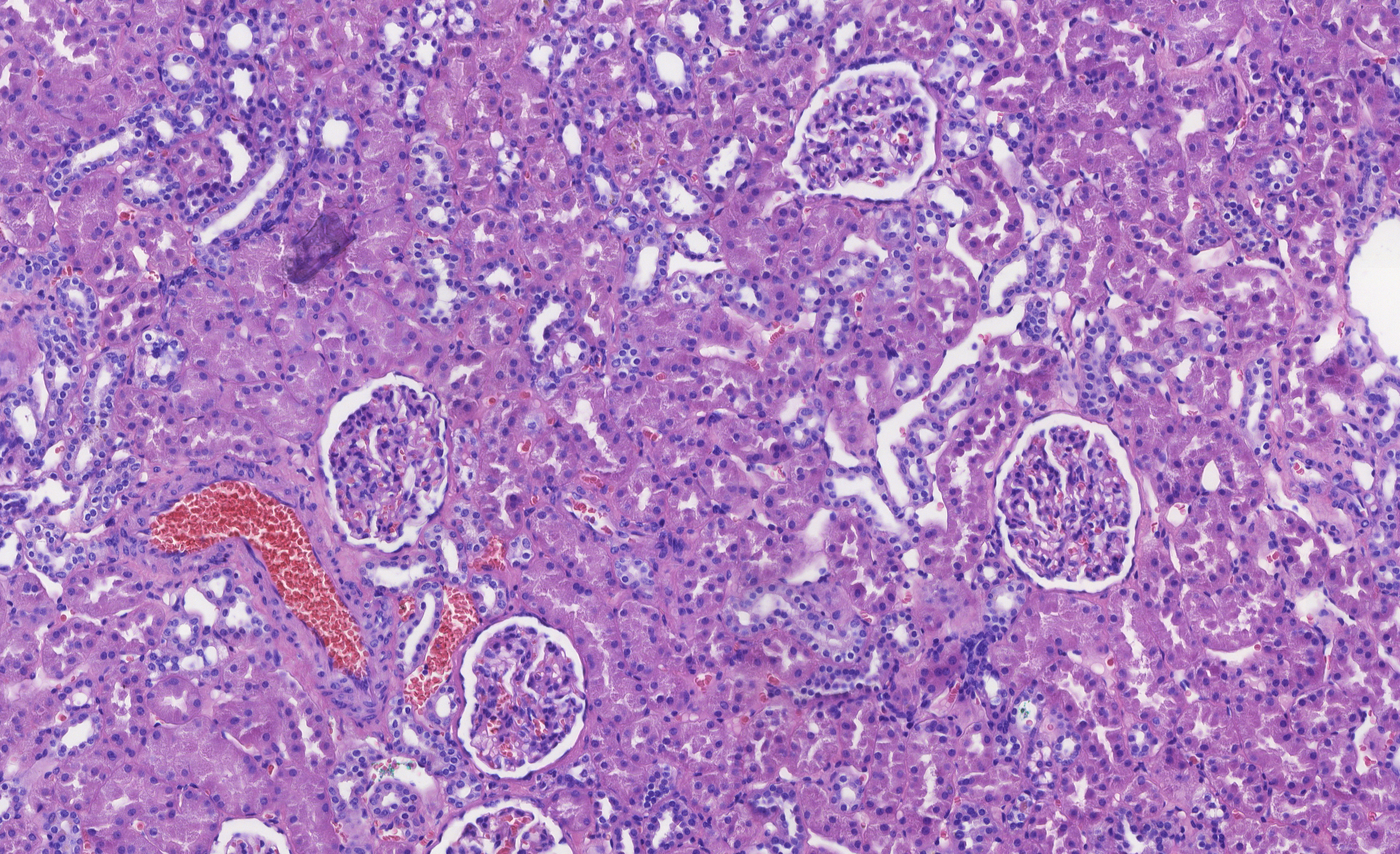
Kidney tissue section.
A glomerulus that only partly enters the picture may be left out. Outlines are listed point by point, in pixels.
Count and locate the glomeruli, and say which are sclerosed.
5 glomeruli, none sclerosed.
Normal:
- (402, 370) (333, 389) (309, 456) (320, 527) (383, 562) (441, 522) (457, 453) (445, 383)
- (429, 852) (580, 853) (577, 828) (521, 802) (481, 798) (433, 832) (cut by the edge)
- (509, 613) (458, 644) (445, 702) (457, 758) (514, 781) (551, 774) (589, 735) (594, 673) (567, 622)
- (913, 54) (858, 58) (814, 95) (792, 145) (813, 207) (869, 217) (921, 199) (952, 152) (951, 96)
- (1084, 408) (1031, 427) (997, 471) (989, 520) (1007, 572) (1053, 604) (1109, 597) (1139, 555) (1149, 494) (1127, 444)